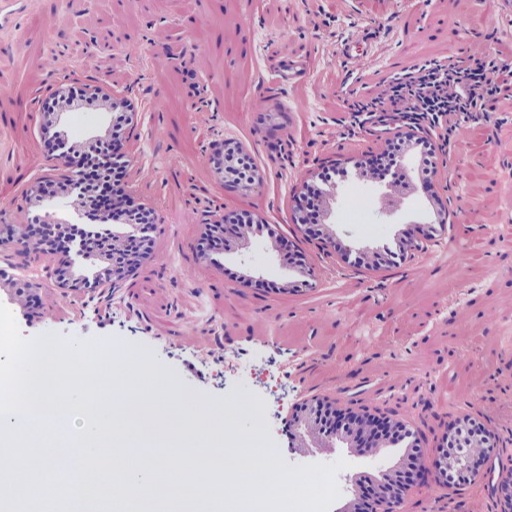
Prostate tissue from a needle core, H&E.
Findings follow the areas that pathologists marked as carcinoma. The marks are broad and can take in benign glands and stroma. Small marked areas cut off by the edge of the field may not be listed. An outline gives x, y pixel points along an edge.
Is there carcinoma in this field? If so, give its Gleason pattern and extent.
No carcinoma. Benign prostate.